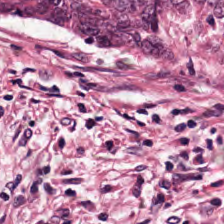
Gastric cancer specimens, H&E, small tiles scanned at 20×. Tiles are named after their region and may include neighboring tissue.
Stroma.
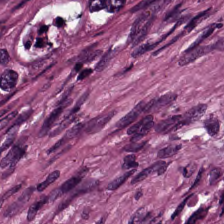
Stroma.
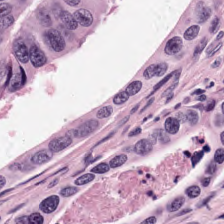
Tumor epithelium.
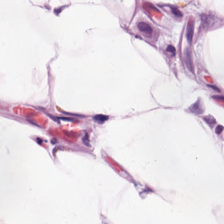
Adipose tissue.